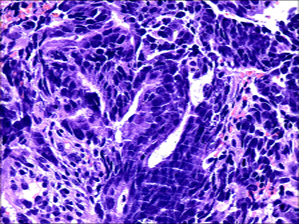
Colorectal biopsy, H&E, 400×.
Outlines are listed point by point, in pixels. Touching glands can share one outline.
Tumor:
(5, 61) (21, 99) (0, 104) (0, 160) (32, 118) (52, 113) (79, 139) (111, 140) (115, 174) (95, 205) (103, 223) (243, 223) (259, 206) (241, 198) (228, 215) (210, 211) (229, 196) (228, 182) (252, 195) (261, 175) (273, 179) (267, 158) (278, 158) (283, 133) (258, 98) (238, 136) (247, 164) (235, 168) (229, 155) (210, 180) (203, 174) (227, 112) (225, 61) (262, 69) (258, 91) (298, 113) (298, 14) (279, 23) (280, 36) (216, 16) (203, 0) (63, 0) (72, 23) (34, 34)
(210, 0) (216, 3) (220, 10) (225, 10) (243, 17) (262, 13) (269, 2) (269, 0)
Diagnosis: adenocarcinoma.